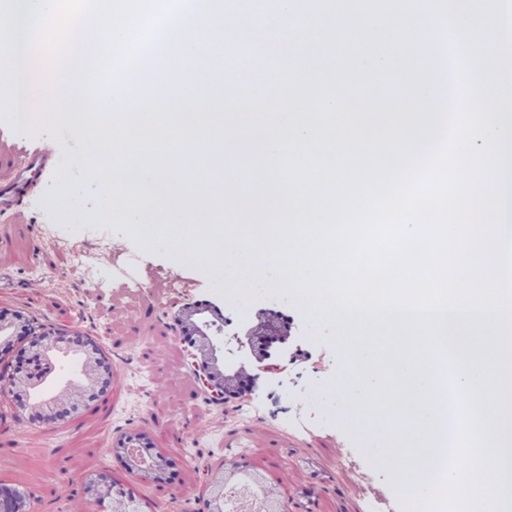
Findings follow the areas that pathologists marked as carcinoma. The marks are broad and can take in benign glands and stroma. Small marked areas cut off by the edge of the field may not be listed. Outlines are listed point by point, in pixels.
Prostate needle biopsy, H&E, 10×.
Prostatic adenocarcinoma, Gleason pattern 3 in about 15% of the tissue.
Pattern 3:
77,482 95,511 294,511 287,487 261,459 226,456 189,480 151,436 128,425 107,432 109,475 88,471